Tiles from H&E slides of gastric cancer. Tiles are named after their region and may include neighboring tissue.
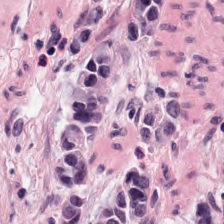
Tissue type: tumor epithelium.
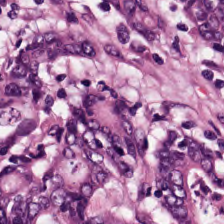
Tissue type: tumor epithelium.